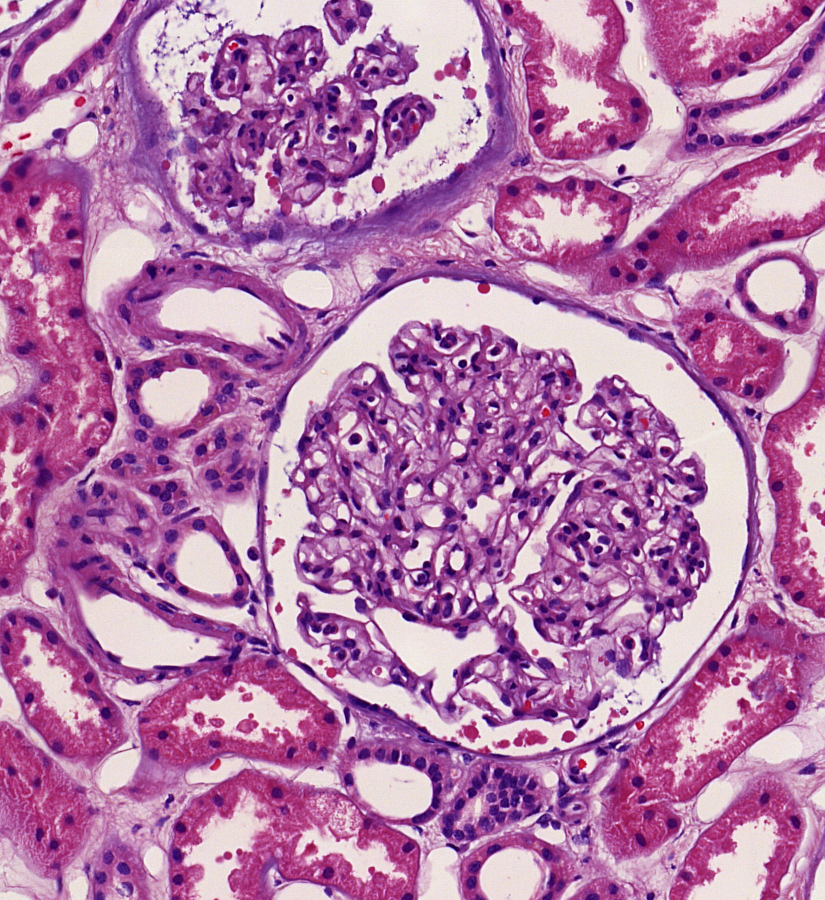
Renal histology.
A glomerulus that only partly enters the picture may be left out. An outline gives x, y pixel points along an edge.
2 glomeruli, none sclerotic.
Non-sclerosed:
- 91,99 122,202 215,245 424,220 502,150 507,46 475,0 122,0 (cut by the edge)
- 483,252 318,277 223,413 220,580 315,719 465,792 633,762 726,628 751,464 631,326